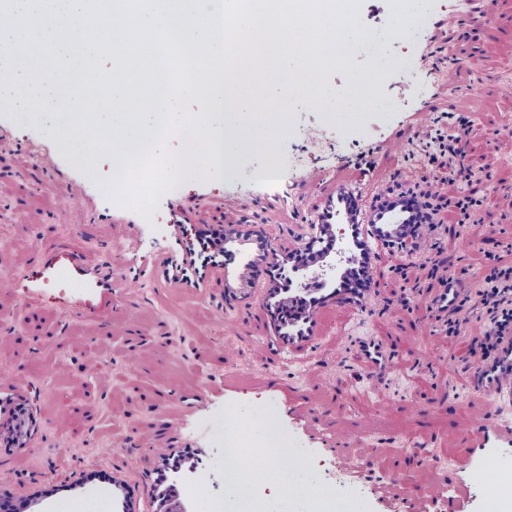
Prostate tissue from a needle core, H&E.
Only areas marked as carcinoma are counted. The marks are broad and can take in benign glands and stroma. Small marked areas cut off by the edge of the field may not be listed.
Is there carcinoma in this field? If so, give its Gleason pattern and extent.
Benign prostatic tissue; no carcinoma.